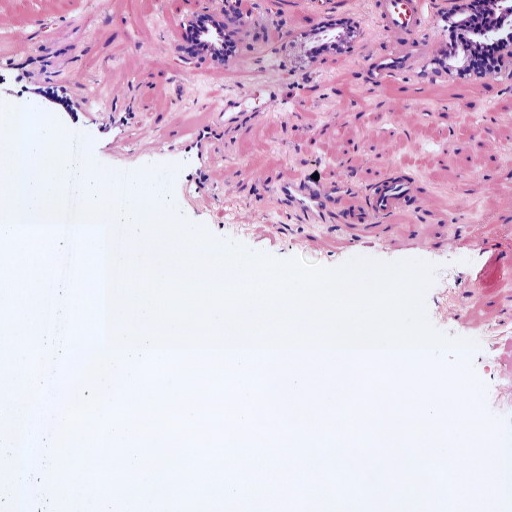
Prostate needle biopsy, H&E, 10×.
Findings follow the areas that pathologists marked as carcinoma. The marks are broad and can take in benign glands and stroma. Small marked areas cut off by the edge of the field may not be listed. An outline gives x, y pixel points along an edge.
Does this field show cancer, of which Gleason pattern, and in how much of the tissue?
Benign prostatic tissue; no carcinoma.